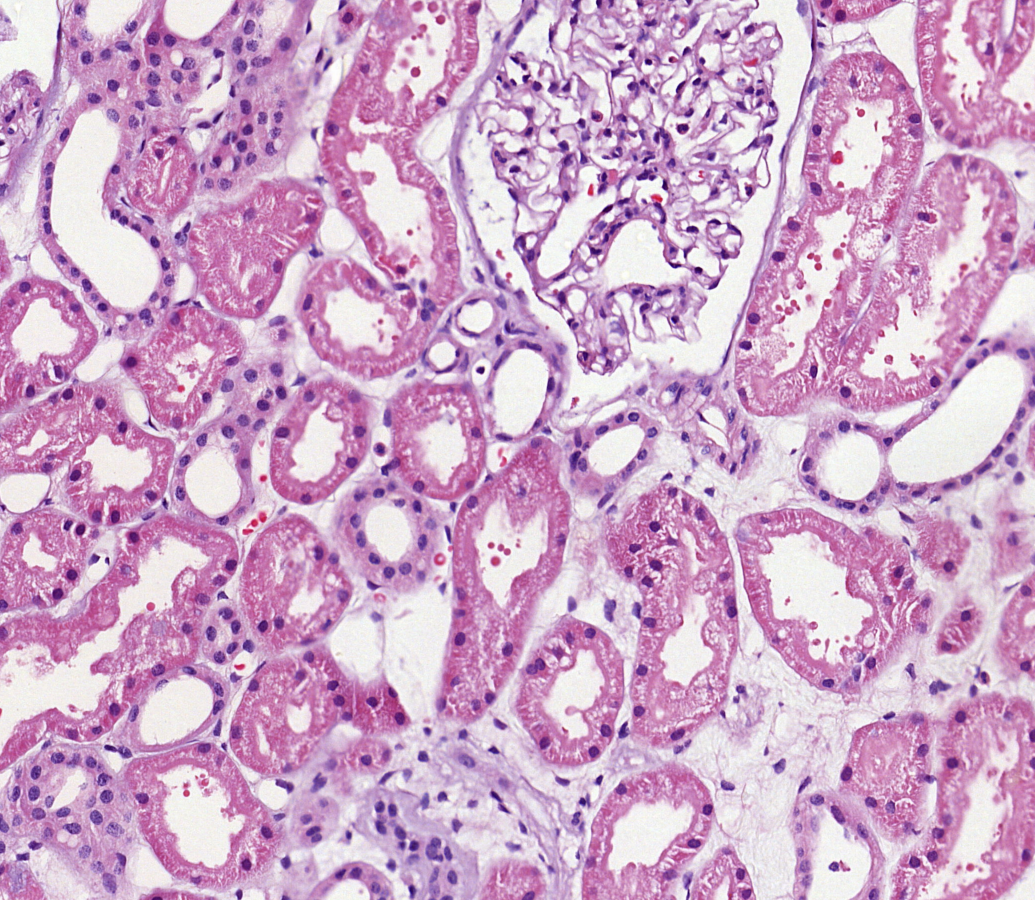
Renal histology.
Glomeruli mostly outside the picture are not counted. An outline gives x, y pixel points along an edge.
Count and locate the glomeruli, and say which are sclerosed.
One normal glomerulus.
Normal:
- 517,0 458,66 441,156 487,297 577,421 726,372 819,129 824,0 (cut by the edge)